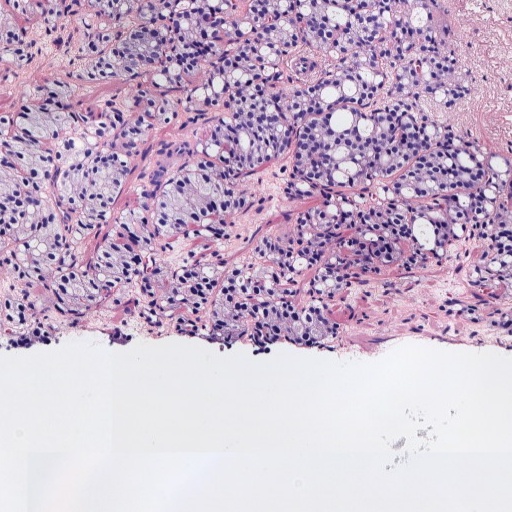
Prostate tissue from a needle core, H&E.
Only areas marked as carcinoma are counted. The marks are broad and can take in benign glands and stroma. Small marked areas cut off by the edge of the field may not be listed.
Adenocarcinoma of the prostate, Gleason pattern 4 in nearly all of the tissue.